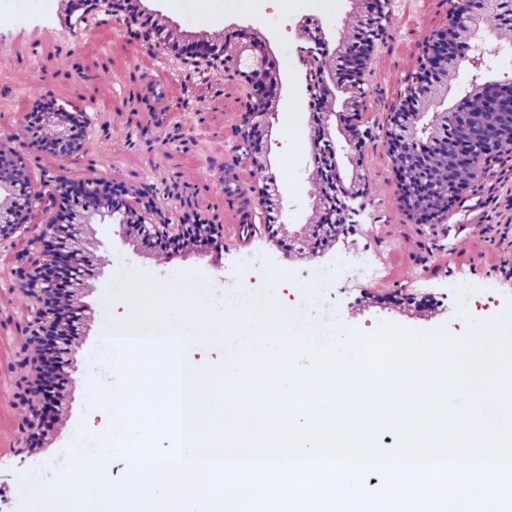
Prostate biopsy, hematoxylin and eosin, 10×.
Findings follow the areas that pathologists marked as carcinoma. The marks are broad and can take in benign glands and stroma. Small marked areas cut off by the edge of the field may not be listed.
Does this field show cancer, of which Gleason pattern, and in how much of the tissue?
No carcinoma. Benign prostate.